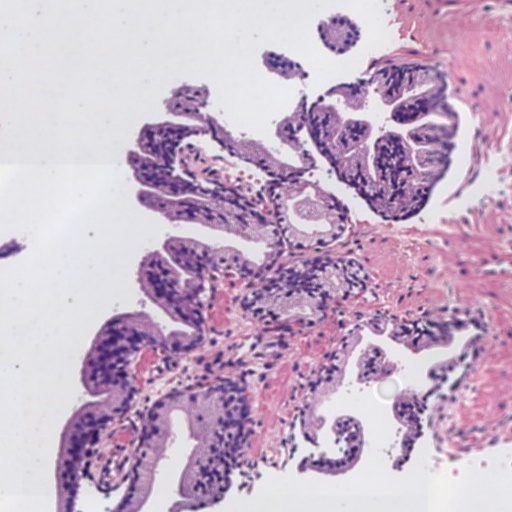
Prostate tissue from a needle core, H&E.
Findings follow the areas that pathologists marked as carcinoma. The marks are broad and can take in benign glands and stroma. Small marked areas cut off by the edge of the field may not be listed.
Benign prostatic tissue; no carcinoma.